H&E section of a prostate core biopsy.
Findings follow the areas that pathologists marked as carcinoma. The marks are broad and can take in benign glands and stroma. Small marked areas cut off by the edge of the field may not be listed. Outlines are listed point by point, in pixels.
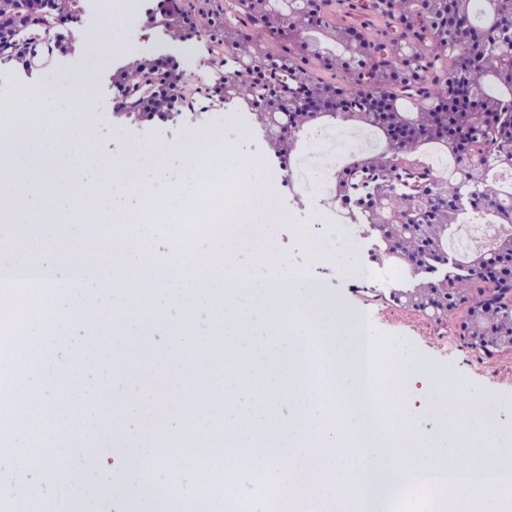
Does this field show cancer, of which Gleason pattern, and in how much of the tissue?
Yes: adenocarcinoma of the prostate, Gleason pattern 4.
Pattern 4 in nearly all of the tissue.
Pattern 4:
(0, 0) (0, 67) (18, 66) (21, 70) (31, 62) (53, 62) (70, 50) (70, 31) (78, 22) (74, 0)
(149, 0) (154, 26) (182, 49) (118, 78) (114, 111) (250, 107) (283, 179) (296, 179) (306, 126) (374, 127) (379, 142) (355, 159) (339, 203) (363, 239) (427, 278) (359, 295) (411, 319) (455, 319) (475, 367) (511, 371) (511, 0)